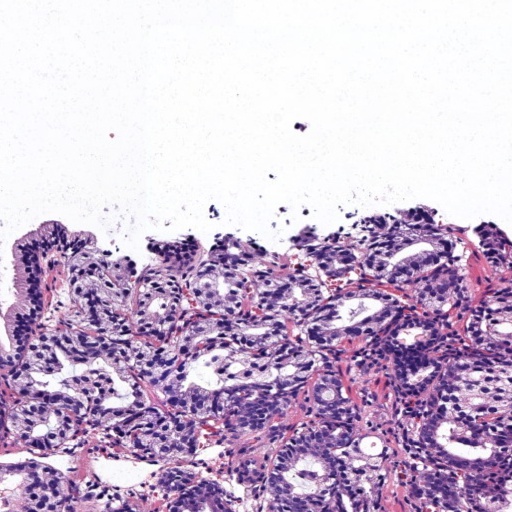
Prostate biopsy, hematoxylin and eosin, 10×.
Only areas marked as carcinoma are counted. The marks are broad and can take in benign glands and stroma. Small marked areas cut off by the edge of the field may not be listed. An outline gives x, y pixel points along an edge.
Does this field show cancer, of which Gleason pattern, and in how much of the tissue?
Yes: adenocarcinoma, Gleason pattern 4.
Pattern 4 in about 65% of the tissue.
Cribriform pattern: absent.
Pattern 4:
0,463 0,511 121,511 125,506 93,471 66,481 60,471 37,460
442,222 372,216 299,244 273,275 205,262 180,278 142,276 120,247 85,249 66,272 66,306 8,370 2,438 28,456 90,451 166,462 222,436 257,433 287,412 315,439 345,446 358,419 343,351 405,311 439,314 463,300
511,276 467,303 459,345 434,377 407,490 420,511 511,511